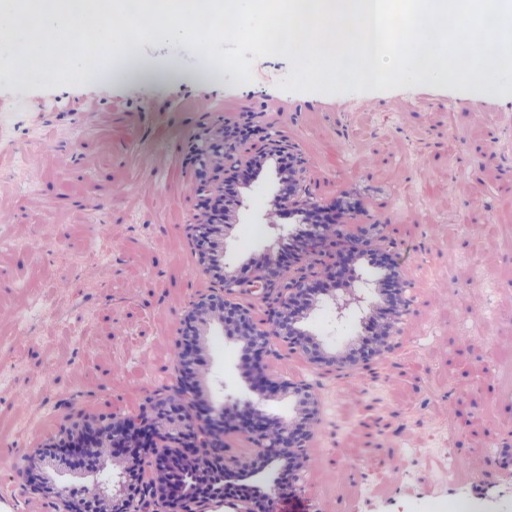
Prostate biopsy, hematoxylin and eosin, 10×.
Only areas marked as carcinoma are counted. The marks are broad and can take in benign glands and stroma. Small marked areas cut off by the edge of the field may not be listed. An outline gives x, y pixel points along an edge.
Benign prostatic tissue; no carcinoma.